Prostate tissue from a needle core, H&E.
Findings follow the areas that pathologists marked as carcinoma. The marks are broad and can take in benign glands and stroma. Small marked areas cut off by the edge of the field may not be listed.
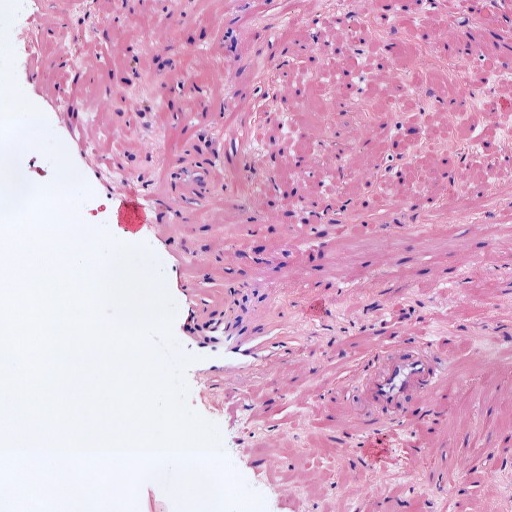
Benign prostatic tissue; no carcinoma.